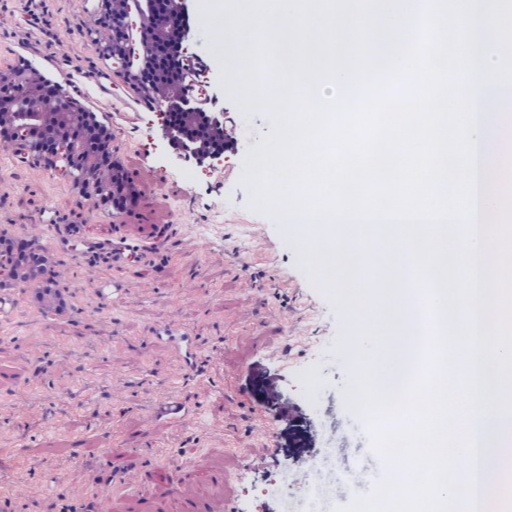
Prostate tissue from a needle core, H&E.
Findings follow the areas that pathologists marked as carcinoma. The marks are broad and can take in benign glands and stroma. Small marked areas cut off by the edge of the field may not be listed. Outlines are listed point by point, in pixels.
Prostatic adenocarcinoma, Gleason pattern 4 in about 10% of the tissue.
Pattern 4:
0,227 0,280 12,287 28,288 42,321 50,321 61,312 60,289 49,262 48,250 36,239 15,235
0,63 0,143 10,159 59,181 119,224 142,206 137,178 110,128 35,68 17,60